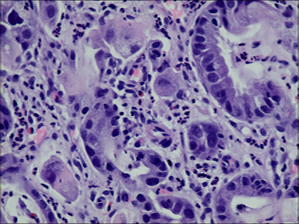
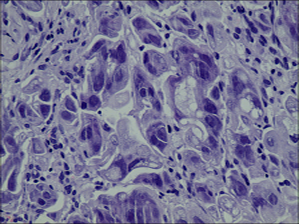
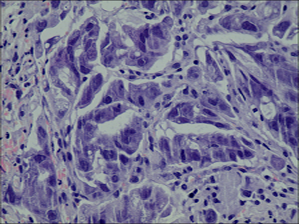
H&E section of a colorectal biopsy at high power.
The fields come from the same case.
Diagnosis: colorectal adenocarcinoma.